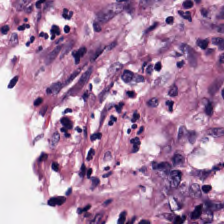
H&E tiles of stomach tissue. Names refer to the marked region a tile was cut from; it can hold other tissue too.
Tissue type: stroma.
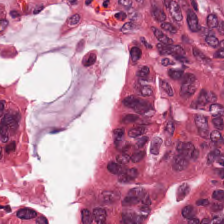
Tissue type: tumor epithelium.